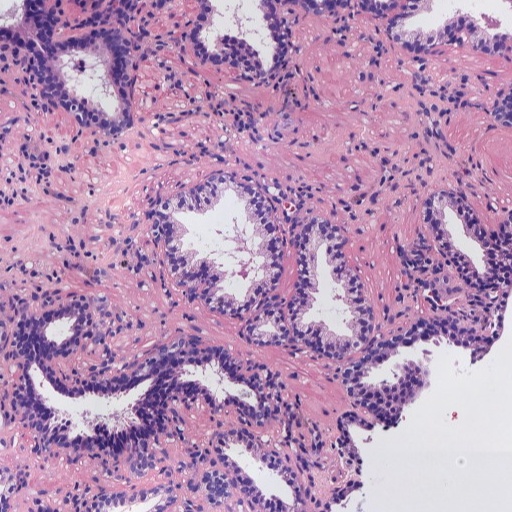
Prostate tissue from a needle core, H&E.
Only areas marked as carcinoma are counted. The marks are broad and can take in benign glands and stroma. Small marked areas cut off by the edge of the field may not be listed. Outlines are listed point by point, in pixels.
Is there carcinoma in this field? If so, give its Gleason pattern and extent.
No carcinoma. Benign prostate.